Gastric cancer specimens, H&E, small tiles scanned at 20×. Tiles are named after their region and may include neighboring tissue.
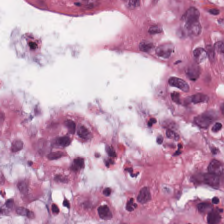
Tissue type: tumor epithelium.
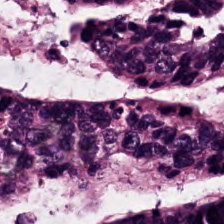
Tissue type: tumor epithelium.
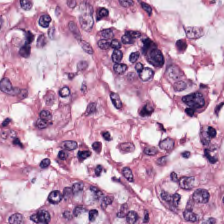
Tissue type: tumor epithelium.
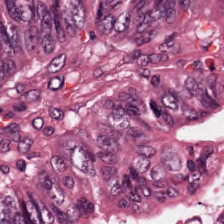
Tissue type: tumor epithelium.